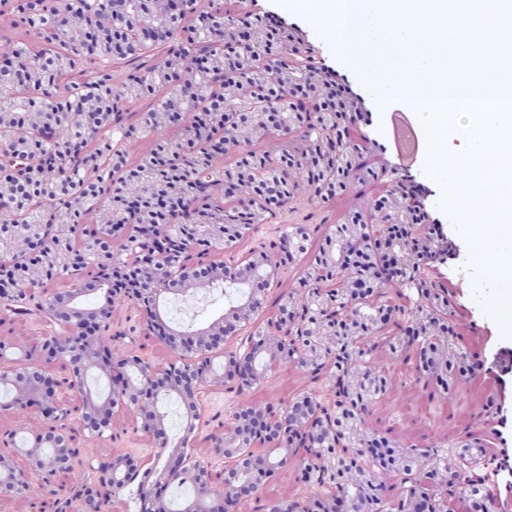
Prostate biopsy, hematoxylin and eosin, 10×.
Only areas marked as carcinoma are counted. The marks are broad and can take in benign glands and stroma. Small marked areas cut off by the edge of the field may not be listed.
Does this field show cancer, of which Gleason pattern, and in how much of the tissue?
Yes: adenocarcinoma of the prostate, Gleason pattern 4.
Pattern 4 in about 75% of the tissue.
No cribriform glands.